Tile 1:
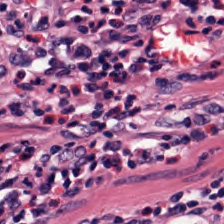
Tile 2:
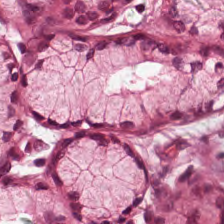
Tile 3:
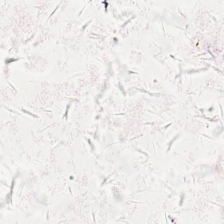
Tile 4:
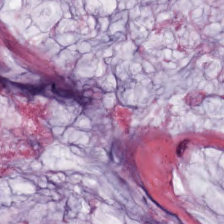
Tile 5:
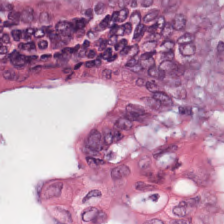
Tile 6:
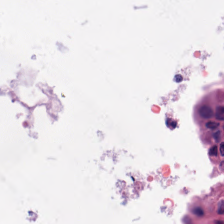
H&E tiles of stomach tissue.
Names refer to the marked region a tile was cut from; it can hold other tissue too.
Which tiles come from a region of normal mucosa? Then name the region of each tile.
Tile 2.
Tile 1: lymphocyte aggregate.
Tile 2: normal mucosa.
Tile 3: mucus.
Tile 4: mucus.
Tile 5: tumor epithelium.
Tile 6: mucus.